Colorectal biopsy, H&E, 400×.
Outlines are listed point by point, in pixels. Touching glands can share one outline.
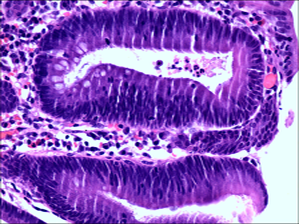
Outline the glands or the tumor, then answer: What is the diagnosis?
Glands:
(0, 79) (0, 112) (9, 112) (13, 110) (17, 97) (10, 84)
(0, 157) (0, 175) (29, 180) (37, 187) (52, 211) (71, 223) (126, 222) (124, 219) (117, 221) (101, 212) (82, 213) (80, 209) (76, 210) (65, 200) (64, 196) (53, 189) (54, 174) (64, 168) (72, 171) (78, 168) (95, 173) (102, 180) (105, 175) (108, 175) (111, 182) (115, 183) (120, 178) (125, 184) (134, 183) (139, 189) (144, 186) (158, 195) (170, 195) (182, 187) (190, 191) (193, 184) (201, 179) (207, 170) (217, 171) (223, 177) (235, 171) (247, 173) (259, 182) (264, 191) (265, 203) (267, 199) (264, 183) (256, 168) (247, 161) (234, 158) (221, 159) (194, 155) (181, 157) (173, 163) (162, 164) (157, 168) (151, 165) (139, 166) (130, 161) (113, 162) (86, 157) (32, 157) (23, 154) (14, 157)
(0, 198) (0, 208) (4, 209) (9, 215) (14, 215) (19, 218) (21, 218) (25, 221) (25, 223) (45, 223) (27, 212) (13, 206) (10, 203)
(260, 44) (176, 7) (87, 12) (45, 35) (34, 83) (43, 110) (72, 122) (231, 125) (262, 93)
(275, 93) (263, 101) (260, 112) (246, 130) (197, 132) (192, 135) (190, 145) (202, 151) (237, 152) (242, 149) (247, 150) (255, 144) (258, 146) (264, 143) (277, 131) (278, 112) (275, 108)
Low-grade dysplasia (intraepithelial neoplasia).